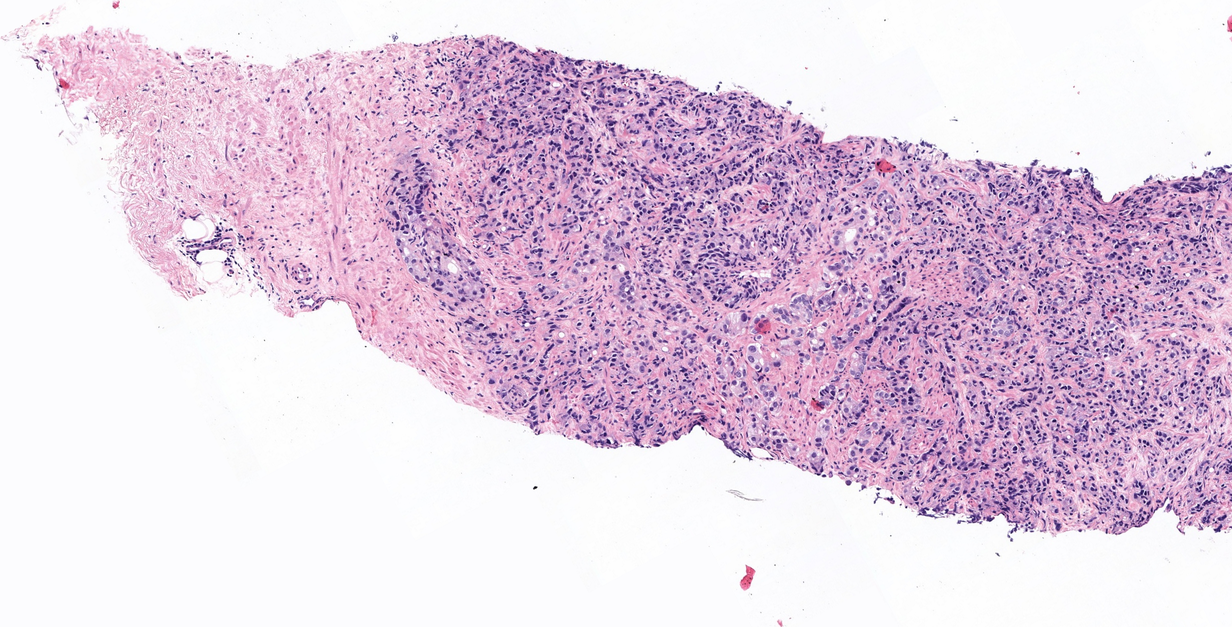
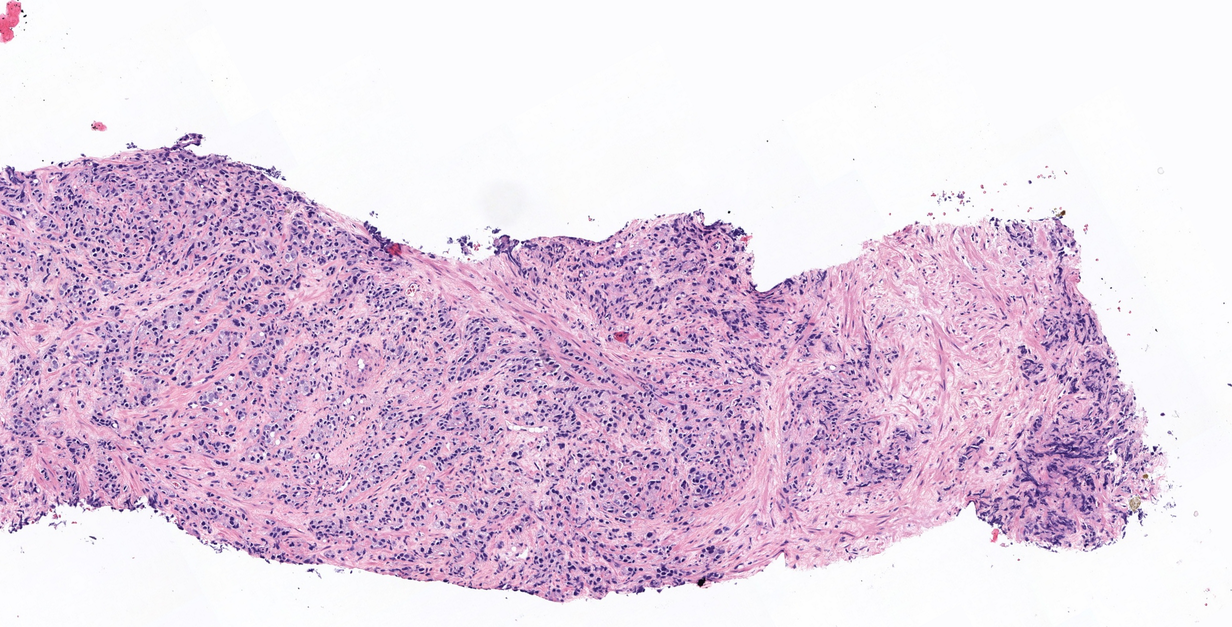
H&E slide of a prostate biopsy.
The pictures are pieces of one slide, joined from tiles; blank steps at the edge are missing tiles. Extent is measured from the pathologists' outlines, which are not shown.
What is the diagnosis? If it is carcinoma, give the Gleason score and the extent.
Adenocarcinoma, Gleason score 5+5=10, grade group 5.
Carcinoma involves about 60% of the tissue.